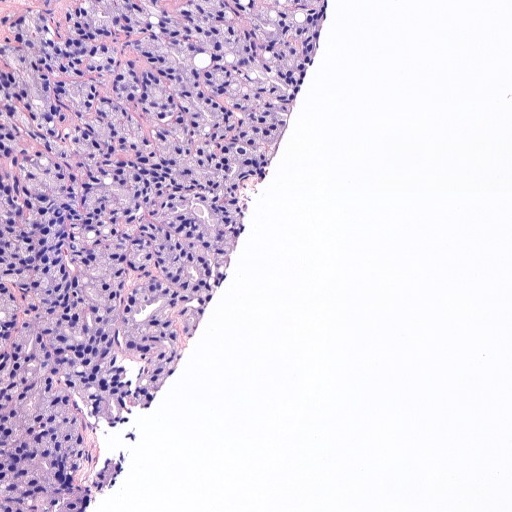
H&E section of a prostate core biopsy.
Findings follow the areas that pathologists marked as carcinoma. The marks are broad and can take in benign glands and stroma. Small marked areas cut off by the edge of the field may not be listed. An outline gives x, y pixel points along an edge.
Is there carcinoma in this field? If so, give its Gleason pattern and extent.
Yes: prostatic adenocarcinoma, Gleason pattern 4.
Pattern 4 in about 15% of the tissue.
Cribriform pattern: absent.
Pattern 4:
0,269 0,511 77,511 91,449 75,423 42,305